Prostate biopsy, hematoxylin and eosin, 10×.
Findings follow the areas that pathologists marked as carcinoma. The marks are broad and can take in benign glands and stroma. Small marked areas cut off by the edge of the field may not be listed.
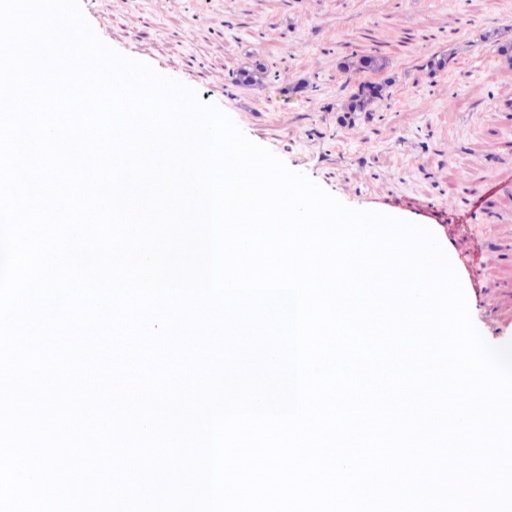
Prostatic adenocarcinoma, Gleason pattern 5 in about 20% of the tissue.